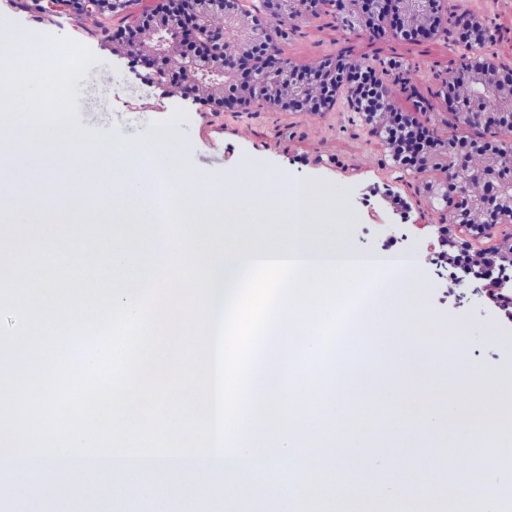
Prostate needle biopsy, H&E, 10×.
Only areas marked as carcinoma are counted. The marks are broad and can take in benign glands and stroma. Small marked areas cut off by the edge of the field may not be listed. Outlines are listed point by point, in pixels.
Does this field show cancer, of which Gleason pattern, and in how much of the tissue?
Yes: prostatic adenocarcinoma, Gleason pattern 4.
Pattern 4 in about 75% of the tissue.
Cribriform pattern: absent.
Pattern 4:
25,0 125,72 351,126 511,279 511,0